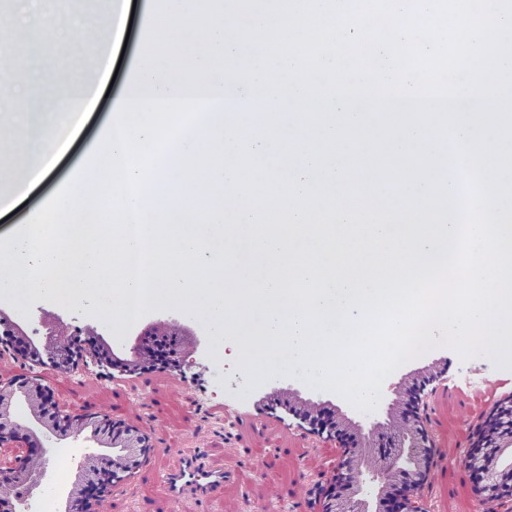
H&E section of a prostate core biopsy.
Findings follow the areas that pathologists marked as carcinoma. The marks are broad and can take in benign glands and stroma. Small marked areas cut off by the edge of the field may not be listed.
Benign prostatic tissue; no carcinoma.